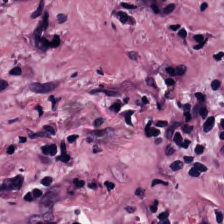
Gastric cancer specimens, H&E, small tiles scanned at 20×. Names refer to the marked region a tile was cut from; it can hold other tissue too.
Tissue type: stroma.